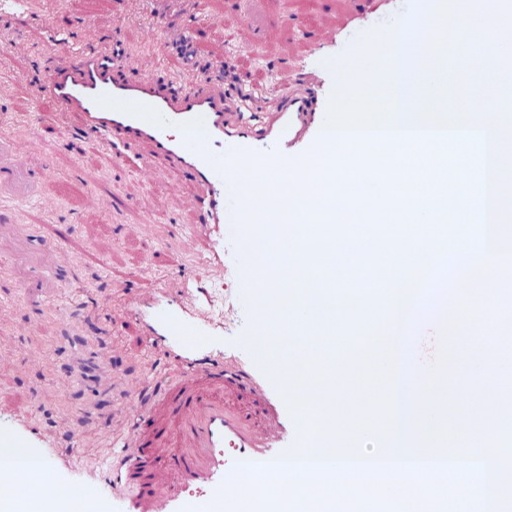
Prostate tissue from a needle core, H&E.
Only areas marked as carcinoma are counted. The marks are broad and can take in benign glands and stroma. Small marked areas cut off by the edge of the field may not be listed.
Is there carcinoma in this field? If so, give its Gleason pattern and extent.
Benign prostatic tissue; no carcinoma.